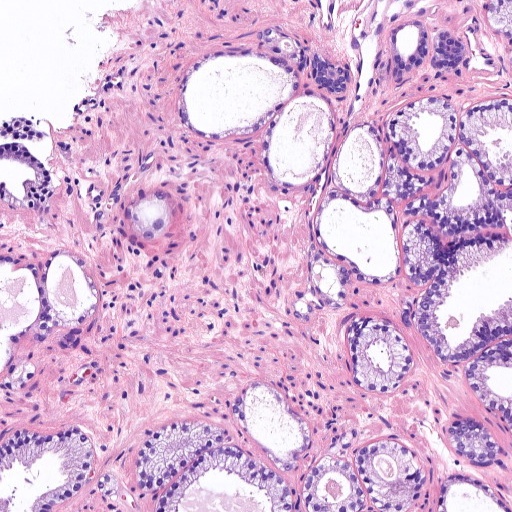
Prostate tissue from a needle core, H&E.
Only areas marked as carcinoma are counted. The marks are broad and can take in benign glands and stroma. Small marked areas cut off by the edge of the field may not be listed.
Prostatic adenocarcinoma, Gleason pattern 3 in about 45% of the tissue.